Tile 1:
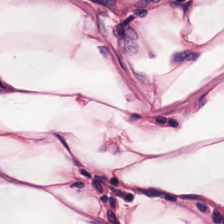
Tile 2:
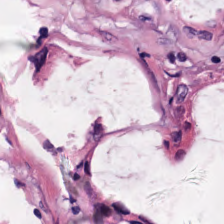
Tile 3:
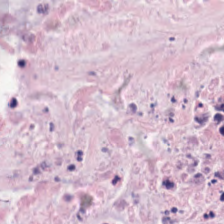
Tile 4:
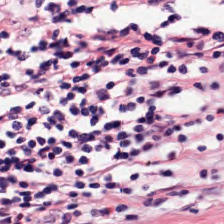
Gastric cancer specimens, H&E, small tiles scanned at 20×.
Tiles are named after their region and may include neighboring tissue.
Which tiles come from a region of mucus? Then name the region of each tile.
Tile 2.
Tile 1: adipose tissue.
Tile 2: mucus.
Tile 3: debris.
Tile 4: lymphocyte aggregate.